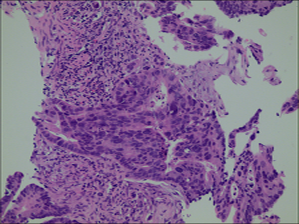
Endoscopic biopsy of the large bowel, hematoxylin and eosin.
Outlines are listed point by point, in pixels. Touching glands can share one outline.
Impression: adenocarcinoma.
Tumor:
8,177 8,190 0,199 0,223 26,223 28,218 59,215 64,212 63,208 50,201 41,187 30,184 21,188 20,172
32,117 37,133 53,149 90,159 113,184 170,179 184,188 189,200 210,191 224,223 276,223 264,213 283,186 267,150 233,150 234,138 254,126 260,111 230,133 235,165 226,180 223,134 213,106 194,100 174,71 131,73 102,95 85,97 74,91 48,98
138,9 144,17 149,15 155,17 167,32 174,33 180,37 186,49 199,50 215,44 212,39 213,36 229,38 232,35 230,31 220,27 215,19 208,15 196,15 192,20 188,18 180,19 172,12 174,8 172,0 147,0
216,2 227,12 244,13 251,11 263,15 273,7 283,5 291,0 216,0